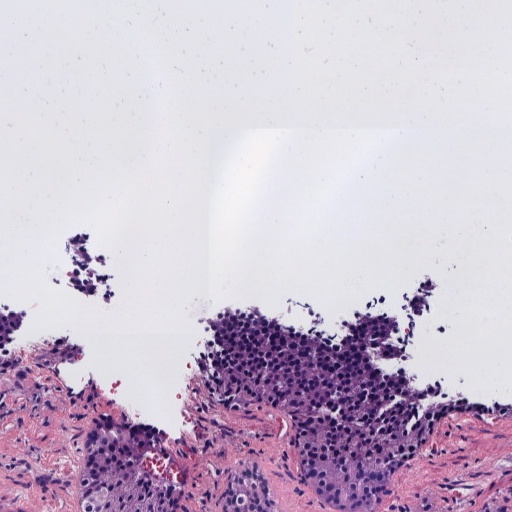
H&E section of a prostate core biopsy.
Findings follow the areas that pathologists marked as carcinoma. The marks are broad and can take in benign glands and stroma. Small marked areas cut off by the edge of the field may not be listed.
Diagnosis: adenocarcinoma
Gleason pattern 5: about 45% of the tissue